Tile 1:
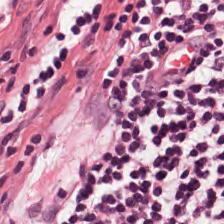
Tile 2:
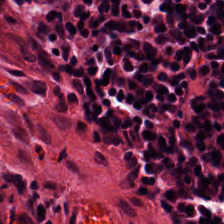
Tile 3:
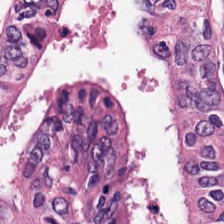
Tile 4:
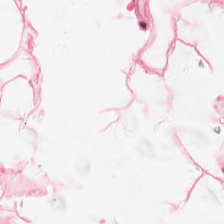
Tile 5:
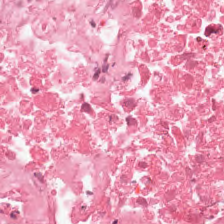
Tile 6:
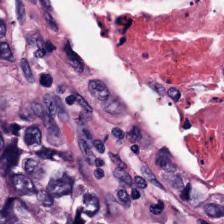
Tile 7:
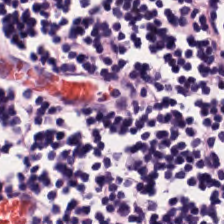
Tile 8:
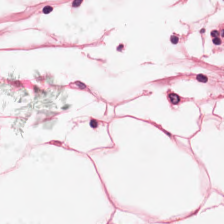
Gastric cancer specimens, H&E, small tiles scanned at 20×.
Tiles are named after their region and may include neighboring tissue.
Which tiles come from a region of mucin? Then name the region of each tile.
None of them.
Tile 1: lymphocyte aggregate.
Tile 2: lymphocyte aggregate.
Tile 3: tumor epithelium.
Tile 4: adipose tissue.
Tile 5: debris.
Tile 6: tumor epithelium.
Tile 7: lymphocyte aggregate.
Tile 8: adipose tissue.